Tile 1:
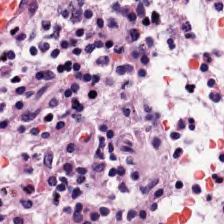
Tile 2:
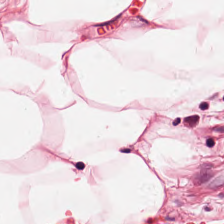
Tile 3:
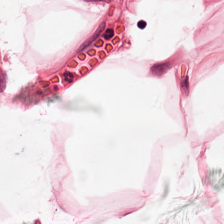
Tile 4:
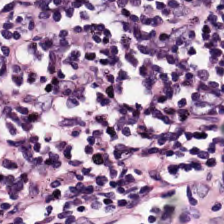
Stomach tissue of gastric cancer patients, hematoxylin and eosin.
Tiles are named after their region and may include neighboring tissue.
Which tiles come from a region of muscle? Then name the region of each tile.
None of them.
Tile 1: lymphocyte aggregate.
Tile 2: adipose tissue.
Tile 3: adipose tissue.
Tile 4: lymphocyte aggregate.